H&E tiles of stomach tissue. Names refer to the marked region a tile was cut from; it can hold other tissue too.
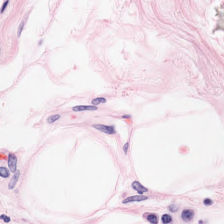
Region of adipose tissue.
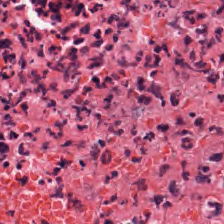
Region of debris.
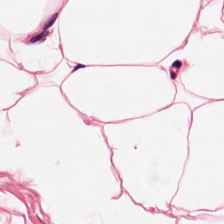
Region of adipose tissue.
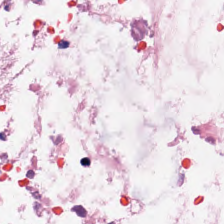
Region of mucus.